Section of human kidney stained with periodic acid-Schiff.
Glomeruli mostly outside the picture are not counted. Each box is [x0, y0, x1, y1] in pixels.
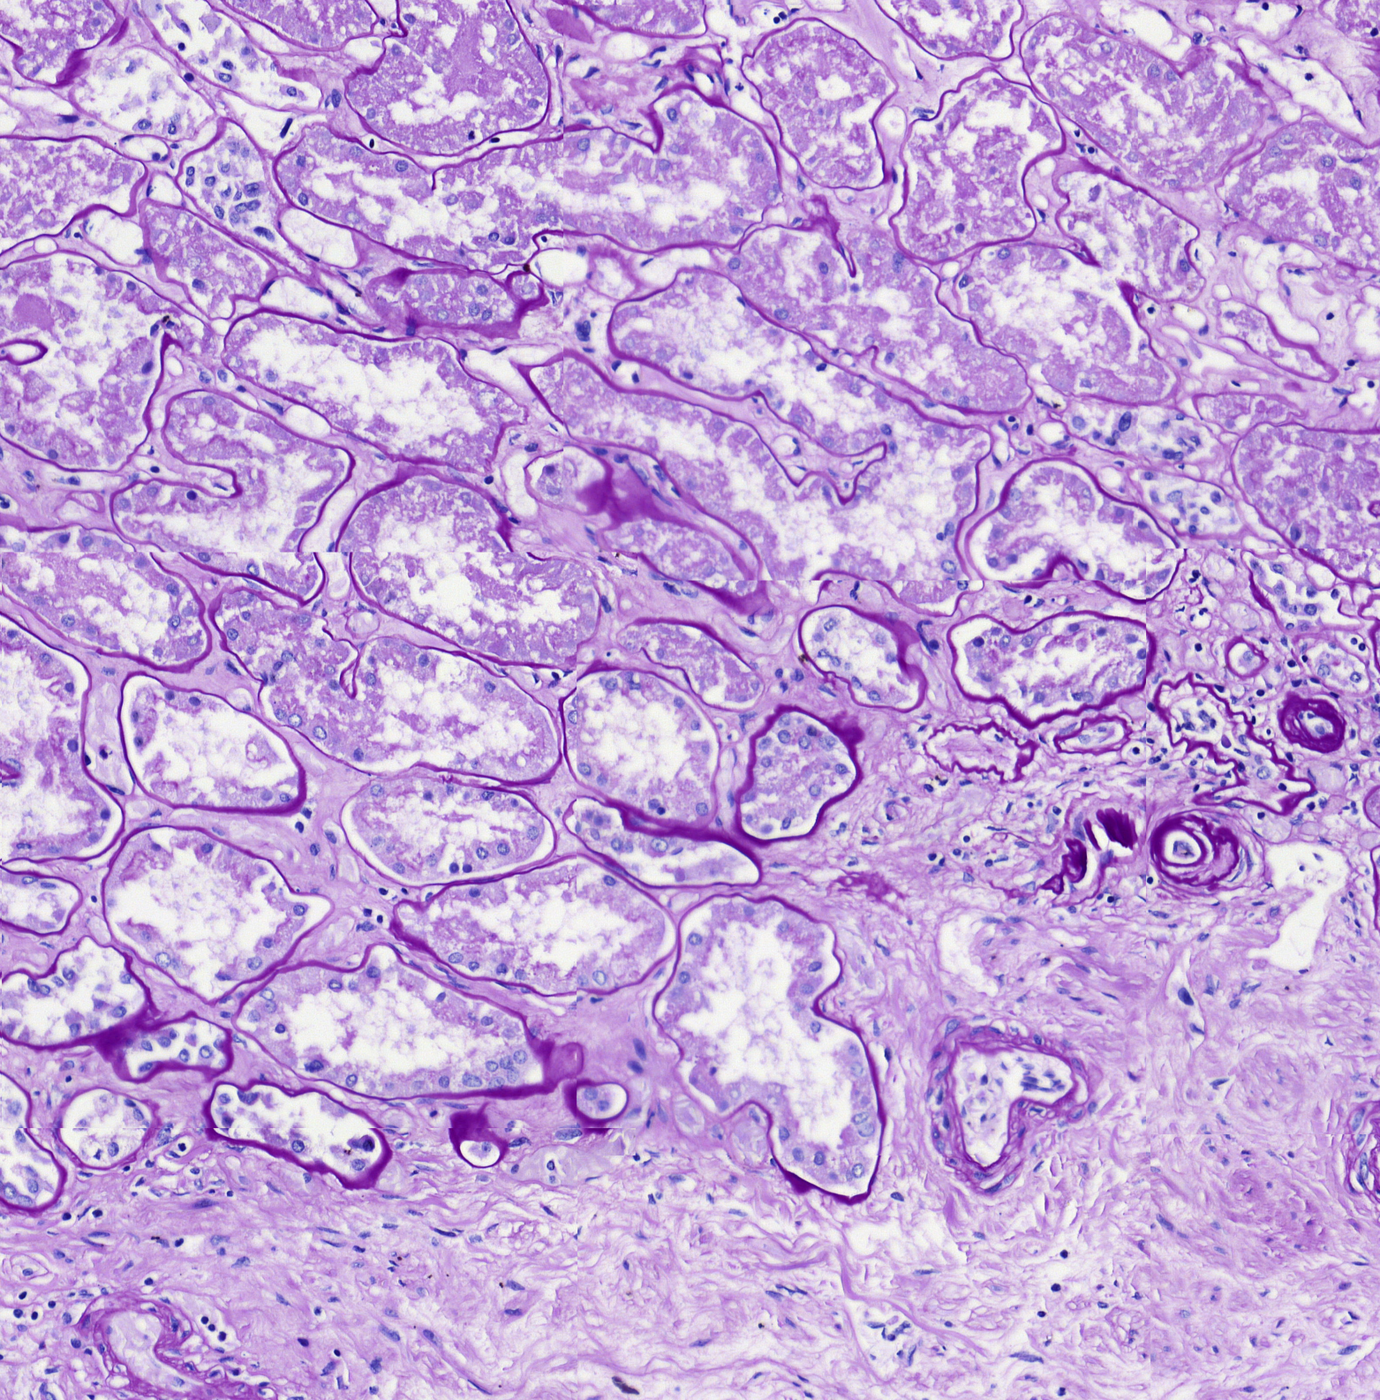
This field holds no glomerulus.